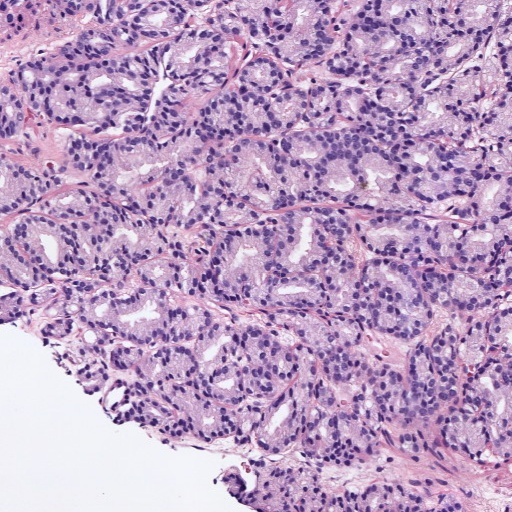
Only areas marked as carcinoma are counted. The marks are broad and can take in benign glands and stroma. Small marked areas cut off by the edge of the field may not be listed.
Prostate biopsy, hematoxylin and eosin, 10×.
Adenocarcinoma of the prostate, Gleason pattern 4 in nearly all of the tissue.